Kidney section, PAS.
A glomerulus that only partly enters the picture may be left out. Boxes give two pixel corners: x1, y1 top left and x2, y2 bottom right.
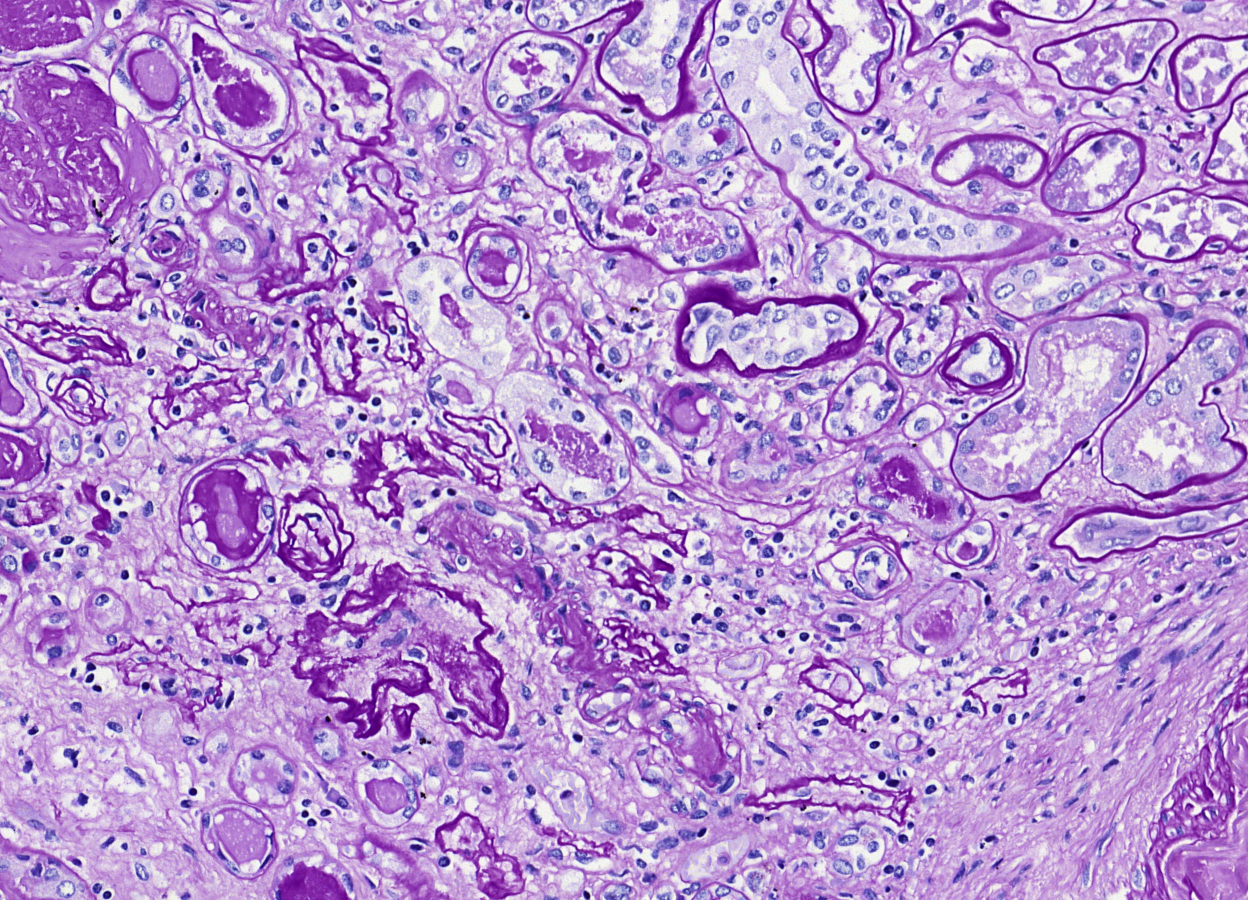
One sclerotic glomerulus.
Sclerotic:
- x1=0 y1=58 x2=141 y2=253 (cut by the edge)